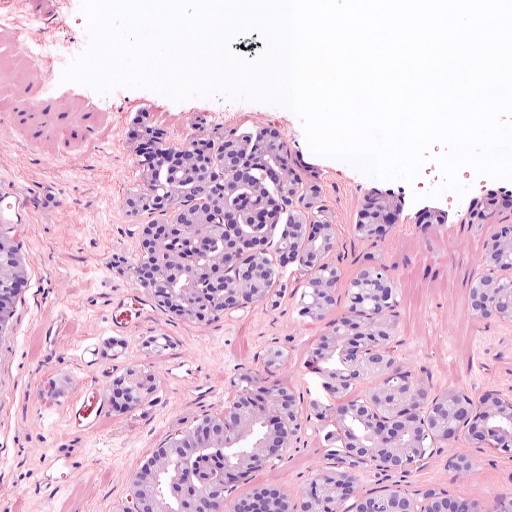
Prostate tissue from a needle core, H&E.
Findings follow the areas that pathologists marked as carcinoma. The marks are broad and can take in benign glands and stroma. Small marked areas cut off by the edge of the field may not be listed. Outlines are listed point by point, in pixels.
Prostatic adenocarcinoma, Gleason pattern 4 in about 45% of the tissue.
Pattern 4:
0,170 0,390 1,390 4,375 7,370 7,361 4,355 4,335 14,314 22,304 25,297 28,295 32,283 32,278 28,270 27,262 25,259 25,253 23,251 22,243 19,238 20,222 16,215 15,197 13,195 13,188 10,183 10,180
132,109 127,133 145,189 122,191 116,216 144,224 136,263 116,251 95,258 105,277 167,319 212,330 278,295 290,269 306,274 287,331 259,341 260,372 227,370 224,402 145,452 127,502 101,511 343,511 368,480 436,459 478,406 462,389 443,390 434,370 373,350 404,330 401,274 391,261 356,270 332,258 341,239 334,197 299,178 285,136 271,127 236,134 190,115 184,147 165,150 164,127 148,124 146,105
490,227 483,236 479,250 479,261 484,276 474,281 468,290 464,310 473,322 482,323 502,317 511,326 511,242 502,234 491,232